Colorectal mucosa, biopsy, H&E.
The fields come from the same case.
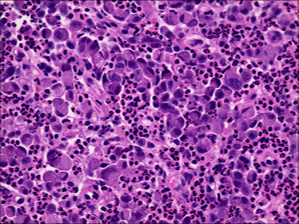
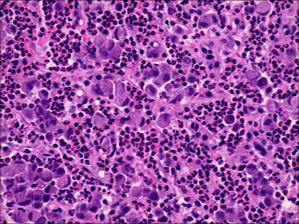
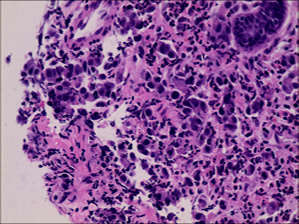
The findings are those of colorectal adenocarcinoma.